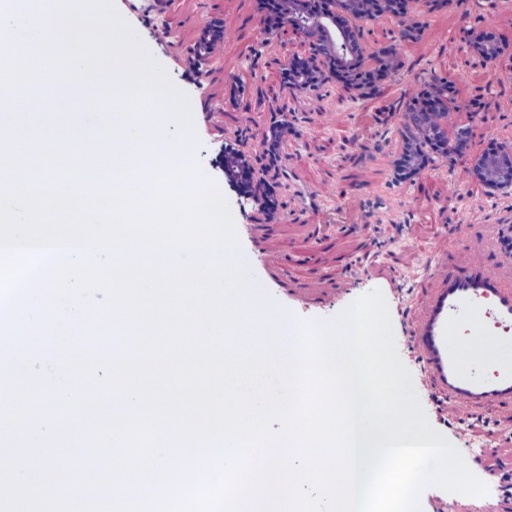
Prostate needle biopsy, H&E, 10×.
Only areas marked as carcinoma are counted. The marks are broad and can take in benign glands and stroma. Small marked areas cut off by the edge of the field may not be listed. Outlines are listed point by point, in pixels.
Adenocarcinoma, Gleason pattern 4 in about 90% of the tissue.
Pattern 4:
137,0 220,77 275,284 384,283 400,339 483,409 511,470 511,382 453,382 439,344 460,294 511,335 511,0